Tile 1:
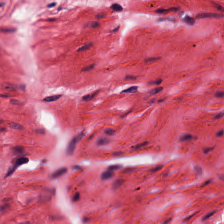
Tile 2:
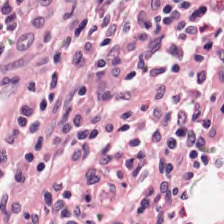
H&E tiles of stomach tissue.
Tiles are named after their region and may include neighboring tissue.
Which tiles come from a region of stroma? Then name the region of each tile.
Tile 2.
Tile 1: muscle.
Tile 2: stroma.